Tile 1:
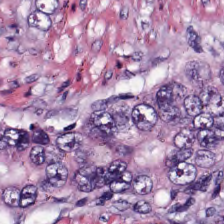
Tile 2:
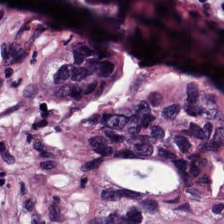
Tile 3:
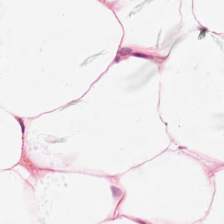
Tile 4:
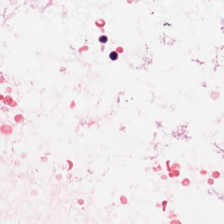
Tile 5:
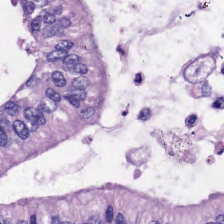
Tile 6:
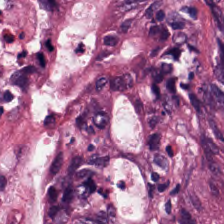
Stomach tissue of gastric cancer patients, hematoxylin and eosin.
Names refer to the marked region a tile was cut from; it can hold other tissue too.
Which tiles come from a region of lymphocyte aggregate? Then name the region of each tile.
None of them.
Tile 1: tumor epithelium.
Tile 2: tumor epithelium.
Tile 3: adipose tissue.
Tile 4: mucin.
Tile 5: tumor epithelium.
Tile 6: tumor epithelium.